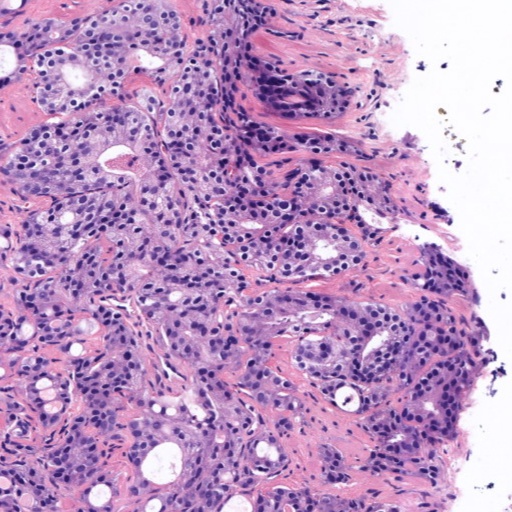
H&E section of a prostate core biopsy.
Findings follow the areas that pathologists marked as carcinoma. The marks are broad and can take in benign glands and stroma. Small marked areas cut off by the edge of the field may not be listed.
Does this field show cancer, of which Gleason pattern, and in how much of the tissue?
Yes: adenocarcinoma of the prostate, Gleason pattern 4.
Pattern 4 in nearly all of the tissue.